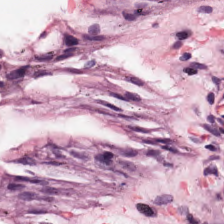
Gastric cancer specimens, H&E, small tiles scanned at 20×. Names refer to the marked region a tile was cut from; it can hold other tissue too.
Stroma.
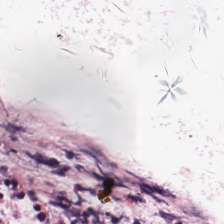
Mucus.